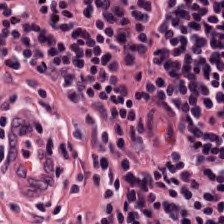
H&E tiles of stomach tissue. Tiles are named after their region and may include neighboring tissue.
Tissue class: lymphocyte aggregate.
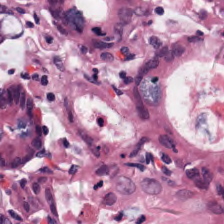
Tissue class: tumor epithelium.
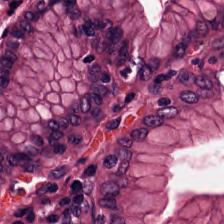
Tissue class: normal mucosa.
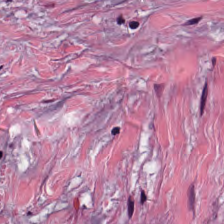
Tissue class: stroma.
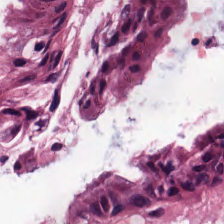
Tissue class: tumor epithelium.
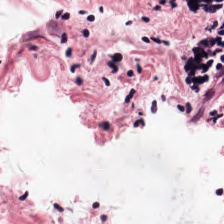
Tissue class: debris.